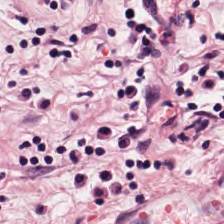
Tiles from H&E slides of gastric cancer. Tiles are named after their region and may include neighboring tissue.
Stroma.